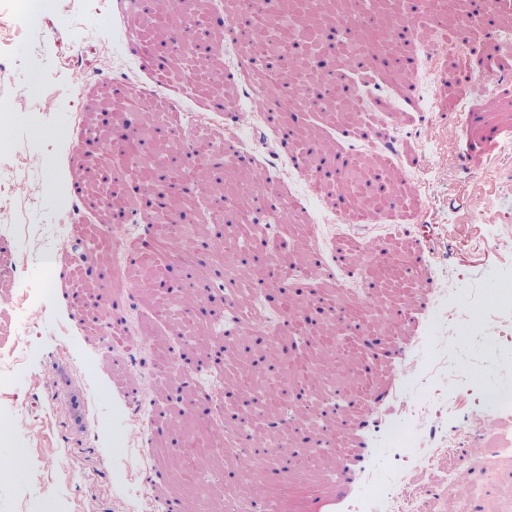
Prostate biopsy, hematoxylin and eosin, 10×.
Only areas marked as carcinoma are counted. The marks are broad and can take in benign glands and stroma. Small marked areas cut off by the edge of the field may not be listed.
Benign prostatic tissue; no carcinoma.